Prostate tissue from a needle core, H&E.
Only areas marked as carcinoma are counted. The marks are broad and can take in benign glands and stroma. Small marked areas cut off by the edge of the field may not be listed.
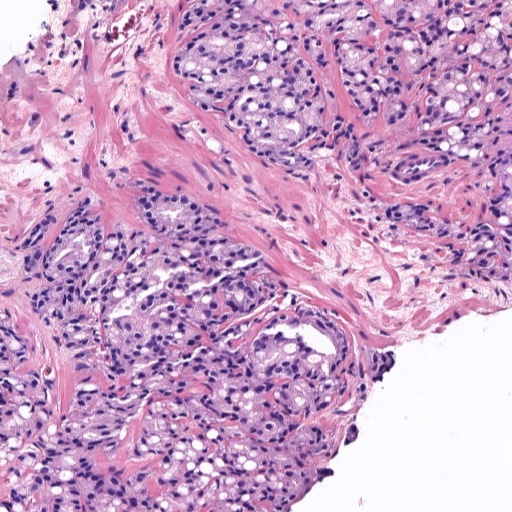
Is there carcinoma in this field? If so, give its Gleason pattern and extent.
Yes: prostatic adenocarcinoma, Gleason pattern 4.
Pattern 4 in about 70% of the tissue.
No cribriform glands.